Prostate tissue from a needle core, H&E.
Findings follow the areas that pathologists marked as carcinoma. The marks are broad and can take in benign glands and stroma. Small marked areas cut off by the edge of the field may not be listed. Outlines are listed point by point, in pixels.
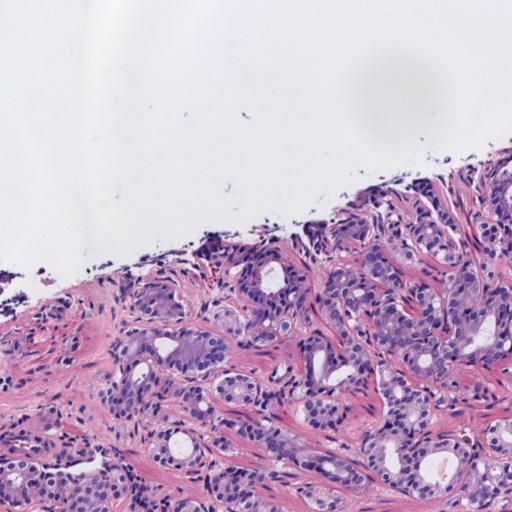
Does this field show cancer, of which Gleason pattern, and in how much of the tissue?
Yes: prostatic adenocarcinoma, Gleason pattern 4.
Pattern 4 in about 85% of the tissue.
Pattern 4:
511,196 0,323 0,511 511,511